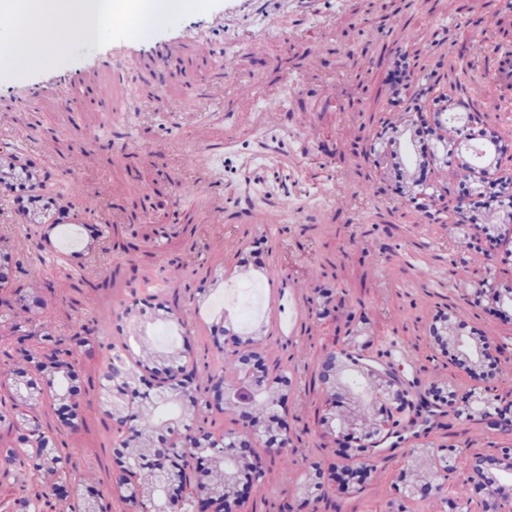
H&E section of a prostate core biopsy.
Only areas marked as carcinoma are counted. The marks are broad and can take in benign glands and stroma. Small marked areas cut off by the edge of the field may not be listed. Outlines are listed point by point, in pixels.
Prostatic adenocarcinoma, Gleason pattern 4 in about 55% of the tissue.
Pattern 4:
19,151 0,154 0,327 22,311 49,319 50,300 27,274 38,260 94,266 114,246 109,227 83,214 45,160
498,136 416,51 387,71 392,112 363,140 374,180 476,272 469,311 430,302 426,367 353,292 321,281 298,427 292,369 267,354 305,331 296,273 276,267 270,233 243,236 185,295 195,343 158,289 118,303 106,344 98,316 69,337 43,322 50,355 21,356 0,381 0,511 511,511 511,175